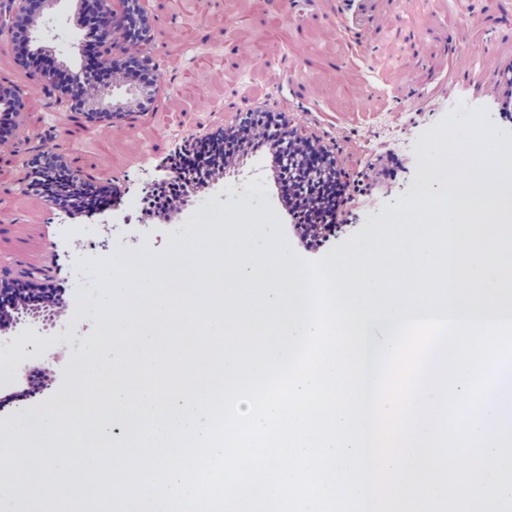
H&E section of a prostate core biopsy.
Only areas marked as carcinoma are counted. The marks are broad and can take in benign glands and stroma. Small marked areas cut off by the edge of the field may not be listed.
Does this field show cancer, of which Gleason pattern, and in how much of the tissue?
Benign prostatic tissue; no carcinoma.